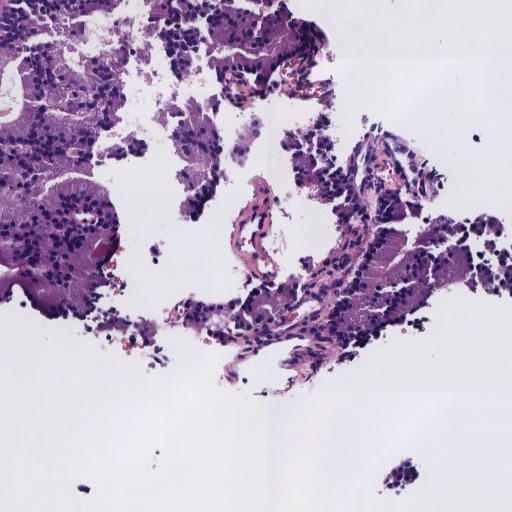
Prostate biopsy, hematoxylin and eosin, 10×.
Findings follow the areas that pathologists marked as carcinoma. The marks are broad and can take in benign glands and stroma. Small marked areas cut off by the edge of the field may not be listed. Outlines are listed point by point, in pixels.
Adenocarcinoma of the prostate, Gleason pattern 4 in about 20% of the tissue.
Cribriform glands are present.
Pattern 4:
(0, 0) (0, 308) (25, 302) (77, 321) (106, 288) (114, 251) (84, 181) (84, 145) (114, 90) (81, 37) (117, 0)